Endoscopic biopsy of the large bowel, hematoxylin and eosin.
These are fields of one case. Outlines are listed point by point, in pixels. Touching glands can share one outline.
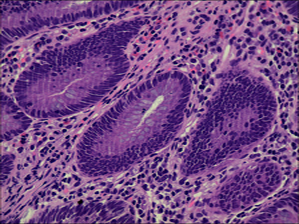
Epithelium in the picture above:
0,50 43,25 110,13 142,0 0,0
2,92 0,92 0,141 10,139 21,132 31,121
11,154 9,155 0,154 0,185 2,184 5,175 12,167 11,162 14,156
148,17 112,24 68,47 44,50 37,56 42,63 33,63 16,80 19,102 34,117 78,112 97,101 124,75 128,61 123,50
132,208 125,202 112,201 104,205 93,202 45,210 26,223 133,223
191,80 178,71 124,95 81,137 78,166 89,175 104,174 169,142 180,127
261,82 236,72 202,116 192,147 179,154 187,175 219,162 268,129 276,104
275,164 260,163 246,172 239,173 228,181 219,194 222,209 226,210 229,207 238,206 247,207 254,197 265,195 268,191 275,189 279,185 280,174
298,189 247,223 298,223
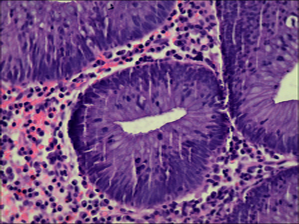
Epithelium in the picture above:
0,78 77,73 95,46 123,45 159,26 175,0 0,0
202,65 129,67 79,94 68,122 79,171 110,198 138,207 194,190 228,132 219,84
216,0 231,116 249,141 298,155 298,0
298,166 280,171 252,188 244,202 237,201 224,223 298,223
Diagnosis: low-grade dysplasia (intraepithelial neoplasia).